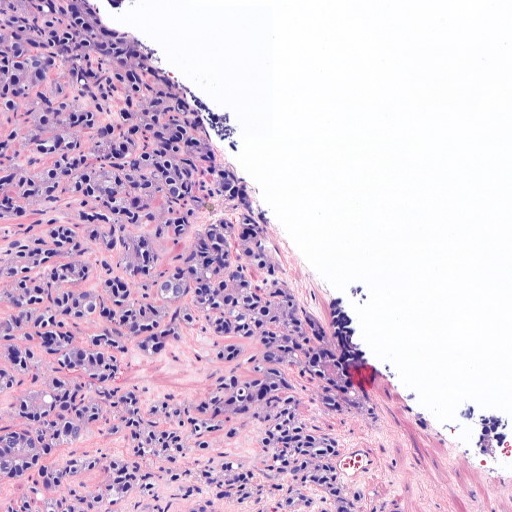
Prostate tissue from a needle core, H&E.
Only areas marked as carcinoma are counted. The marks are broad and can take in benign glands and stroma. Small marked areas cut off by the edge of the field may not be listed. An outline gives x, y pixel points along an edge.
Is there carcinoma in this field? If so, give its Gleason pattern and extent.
Yes: adenocarcinoma, Gleason pattern 5.
Pattern 5 in about 60% of the tissue.
Pattern 5:
(409, 510) (390, 488) (349, 479) (336, 469) (339, 449) (347, 455) (346, 443) (318, 422) (312, 412) (314, 397) (304, 381) (290, 372) (244, 376) (210, 396) (192, 394) (145, 376) (114, 379) (102, 399) (99, 420) (120, 430) (128, 440) (128, 447) (118, 457) (102, 461) (92, 503) (72, 507) (47, 494) (22, 493) (0, 508) (0, 511)
(73, 0) (0, 0) (0, 400) (8, 403) (102, 320) (114, 278) (144, 292) (203, 232) (238, 211) (241, 177) (211, 135) (109, 52)